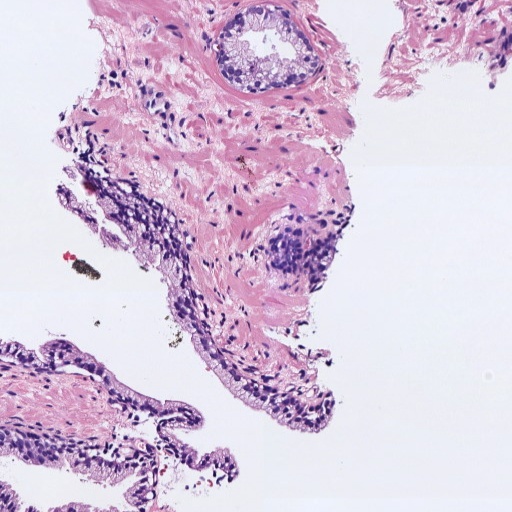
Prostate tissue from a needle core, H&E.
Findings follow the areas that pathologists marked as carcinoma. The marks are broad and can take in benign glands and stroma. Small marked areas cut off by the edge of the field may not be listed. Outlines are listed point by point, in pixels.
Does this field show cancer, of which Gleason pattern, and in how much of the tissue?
Benign prostatic tissue; no carcinoma.